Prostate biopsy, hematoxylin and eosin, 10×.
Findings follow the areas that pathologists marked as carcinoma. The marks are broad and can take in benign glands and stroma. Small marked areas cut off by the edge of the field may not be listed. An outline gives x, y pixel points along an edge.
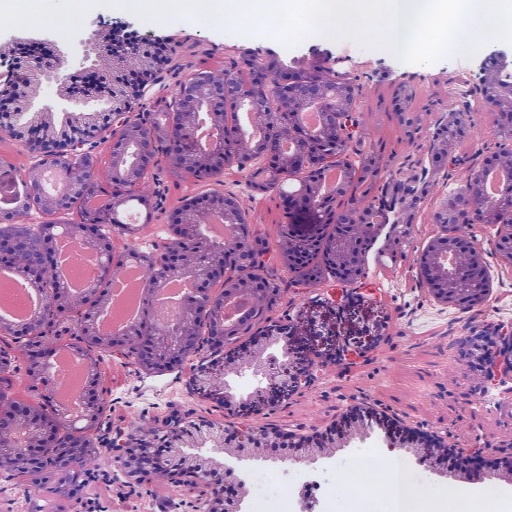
Adenocarcinoma, Gleason pattern 3 in about 85% of the tissue.
Pattern 3:
(1, 76) (0, 511) (215, 486) (164, 467) (181, 419) (331, 380) (479, 376) (511, 410) (511, 111) (319, 57)